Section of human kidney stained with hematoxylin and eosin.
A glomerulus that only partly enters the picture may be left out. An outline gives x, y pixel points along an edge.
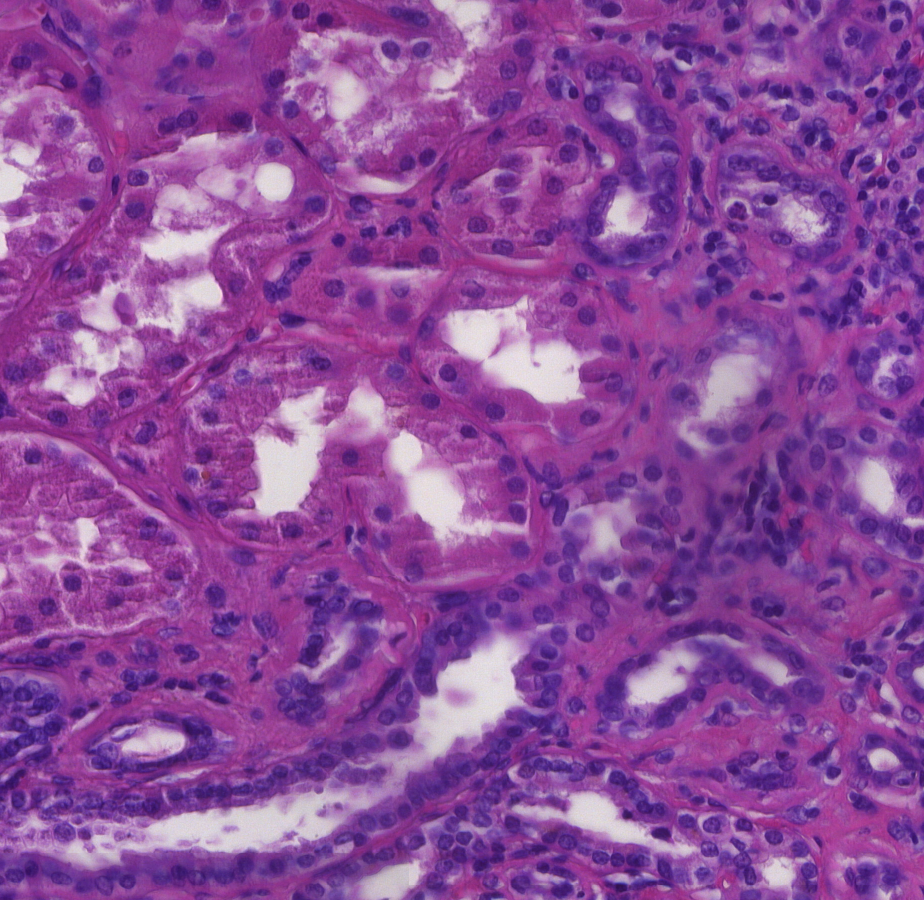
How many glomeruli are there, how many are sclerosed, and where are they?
No glomeruli in this field.